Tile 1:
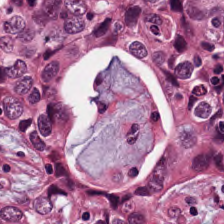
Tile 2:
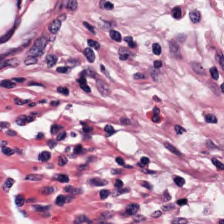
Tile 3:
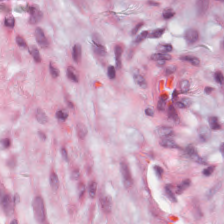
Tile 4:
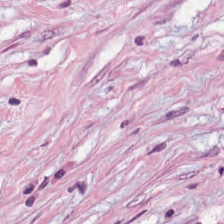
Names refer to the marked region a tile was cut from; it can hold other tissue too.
Stomach tissue of gastric cancer patients, hematoxylin and eosin.
Tile 1: tumor epithelium.
Tile 2: stroma.
Tile 3: stroma.
Tile 4: stroma.